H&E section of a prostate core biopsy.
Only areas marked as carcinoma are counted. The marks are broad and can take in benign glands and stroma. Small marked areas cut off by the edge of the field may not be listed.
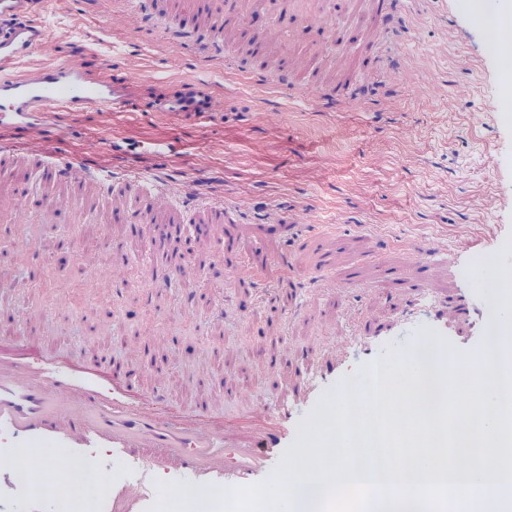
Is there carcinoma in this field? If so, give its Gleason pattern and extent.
No carcinoma. Benign prostate.